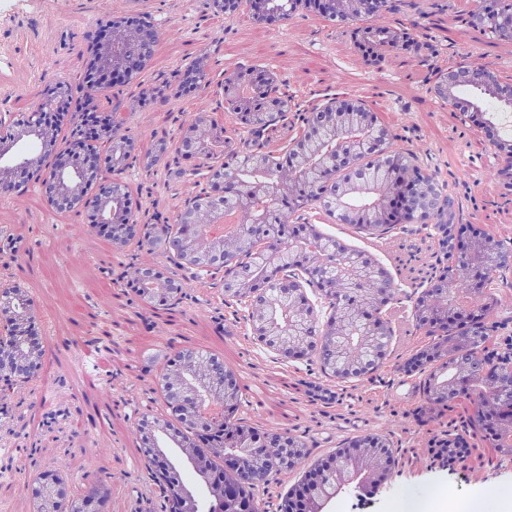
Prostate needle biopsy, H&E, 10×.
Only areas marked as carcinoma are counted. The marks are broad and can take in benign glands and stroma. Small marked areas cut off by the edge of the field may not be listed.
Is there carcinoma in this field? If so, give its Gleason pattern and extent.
Yes: adenocarcinoma, Gleason pattern 3.
Pattern 3 in about 80% of the tissue.